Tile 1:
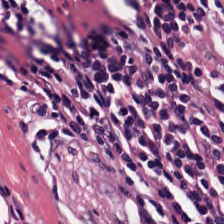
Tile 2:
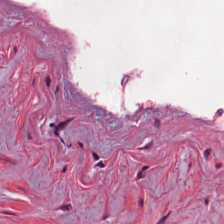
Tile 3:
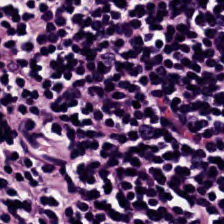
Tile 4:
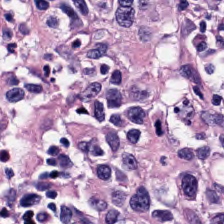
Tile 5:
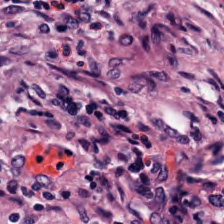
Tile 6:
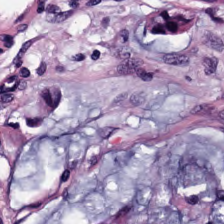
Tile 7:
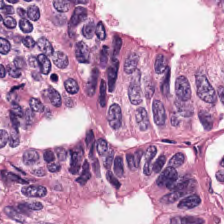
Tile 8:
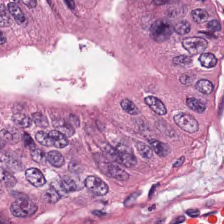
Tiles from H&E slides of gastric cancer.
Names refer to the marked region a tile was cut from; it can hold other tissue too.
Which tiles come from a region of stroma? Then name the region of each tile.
Tiles 2 and 5.
Tile 1: lymphocyte aggregate.
Tile 2: stroma.
Tile 3: lymphocyte aggregate.
Tile 4: tumor epithelium.
Tile 5: stroma.
Tile 6: mucin.
Tile 7: tumor epithelium.
Tile 8: tumor epithelium.